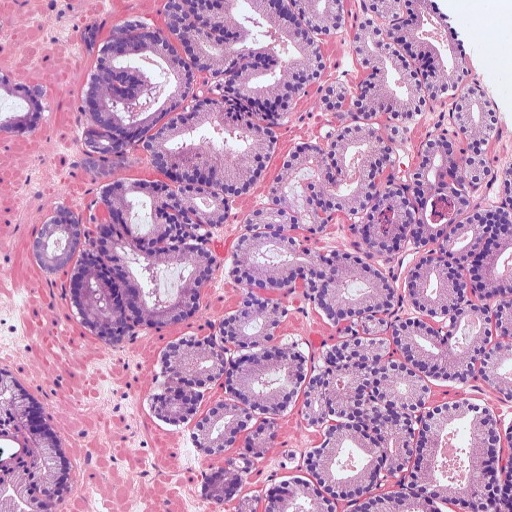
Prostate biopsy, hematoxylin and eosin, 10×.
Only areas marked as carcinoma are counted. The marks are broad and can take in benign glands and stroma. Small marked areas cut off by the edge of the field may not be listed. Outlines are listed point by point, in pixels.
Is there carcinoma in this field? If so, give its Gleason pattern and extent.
Yes: prostatic adenocarcinoma, Gleason pattern 3.
Pattern 3 in about 80% of the tissue.
Pattern 3:
(0, 73) (0, 97) (7, 97) (20, 102) (19, 112) (0, 114) (0, 134) (31, 126) (38, 113) (39, 86) (36, 83) (28, 82) (27, 80) (15, 80)
(107, 0) (34, 255) (219, 511) (511, 511) (511, 116) (447, 13)